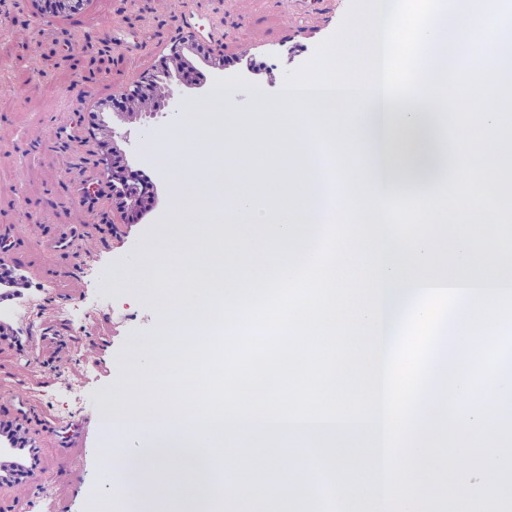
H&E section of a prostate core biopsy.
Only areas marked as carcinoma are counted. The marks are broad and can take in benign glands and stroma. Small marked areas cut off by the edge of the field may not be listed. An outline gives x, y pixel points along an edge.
No carcinoma. Benign prostate.